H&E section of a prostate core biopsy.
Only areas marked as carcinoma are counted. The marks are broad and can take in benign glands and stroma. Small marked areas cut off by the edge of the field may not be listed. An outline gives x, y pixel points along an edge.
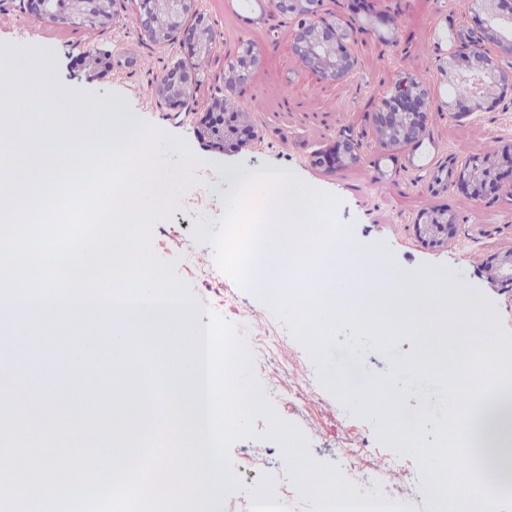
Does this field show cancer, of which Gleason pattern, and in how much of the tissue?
Yes: adenocarcinoma of the prostate, Gleason pattern 3.
Pattern 3 in about 85% of the tissue.
Pattern 3:
(0, 0) (96, 84) (183, 112) (210, 154) (319, 172) (511, 296) (511, 0)